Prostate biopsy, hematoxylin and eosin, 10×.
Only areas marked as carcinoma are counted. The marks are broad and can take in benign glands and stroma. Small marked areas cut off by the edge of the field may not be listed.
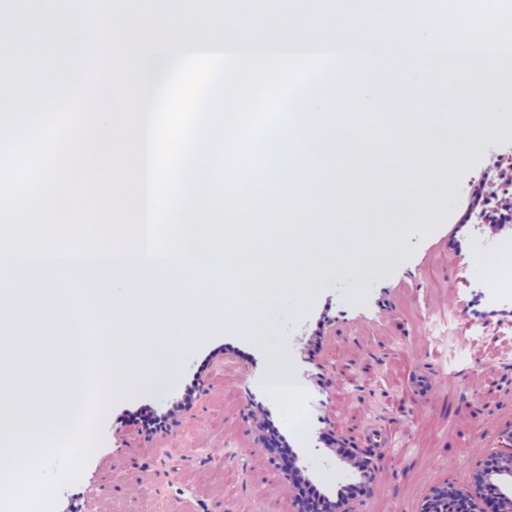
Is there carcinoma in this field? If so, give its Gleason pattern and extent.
Benign prostatic tissue; no carcinoma.